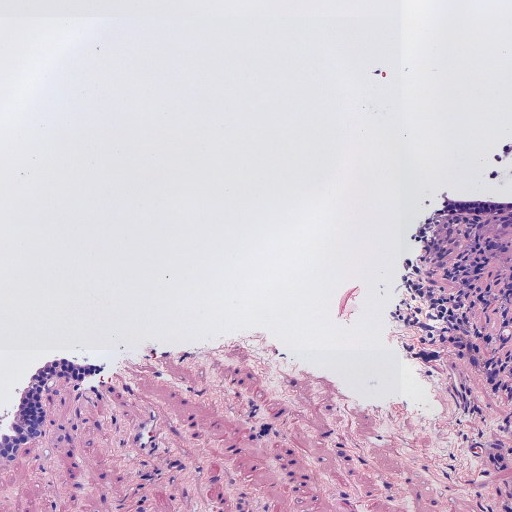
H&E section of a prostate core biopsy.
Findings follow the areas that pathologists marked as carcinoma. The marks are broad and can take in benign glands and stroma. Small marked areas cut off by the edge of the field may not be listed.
No carcinoma. Benign prostate.